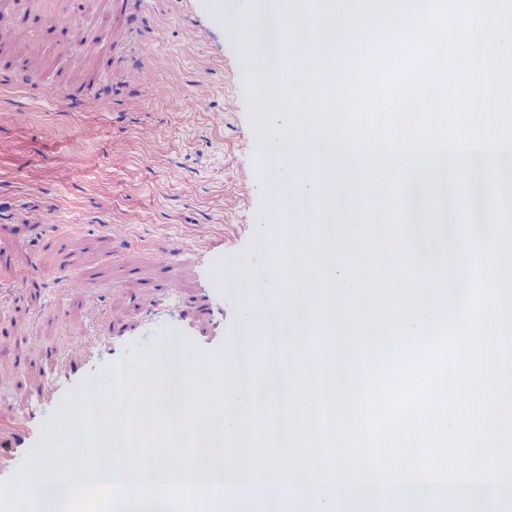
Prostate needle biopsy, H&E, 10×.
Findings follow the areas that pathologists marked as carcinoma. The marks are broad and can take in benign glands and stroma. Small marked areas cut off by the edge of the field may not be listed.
No carcinoma. Benign prostate.